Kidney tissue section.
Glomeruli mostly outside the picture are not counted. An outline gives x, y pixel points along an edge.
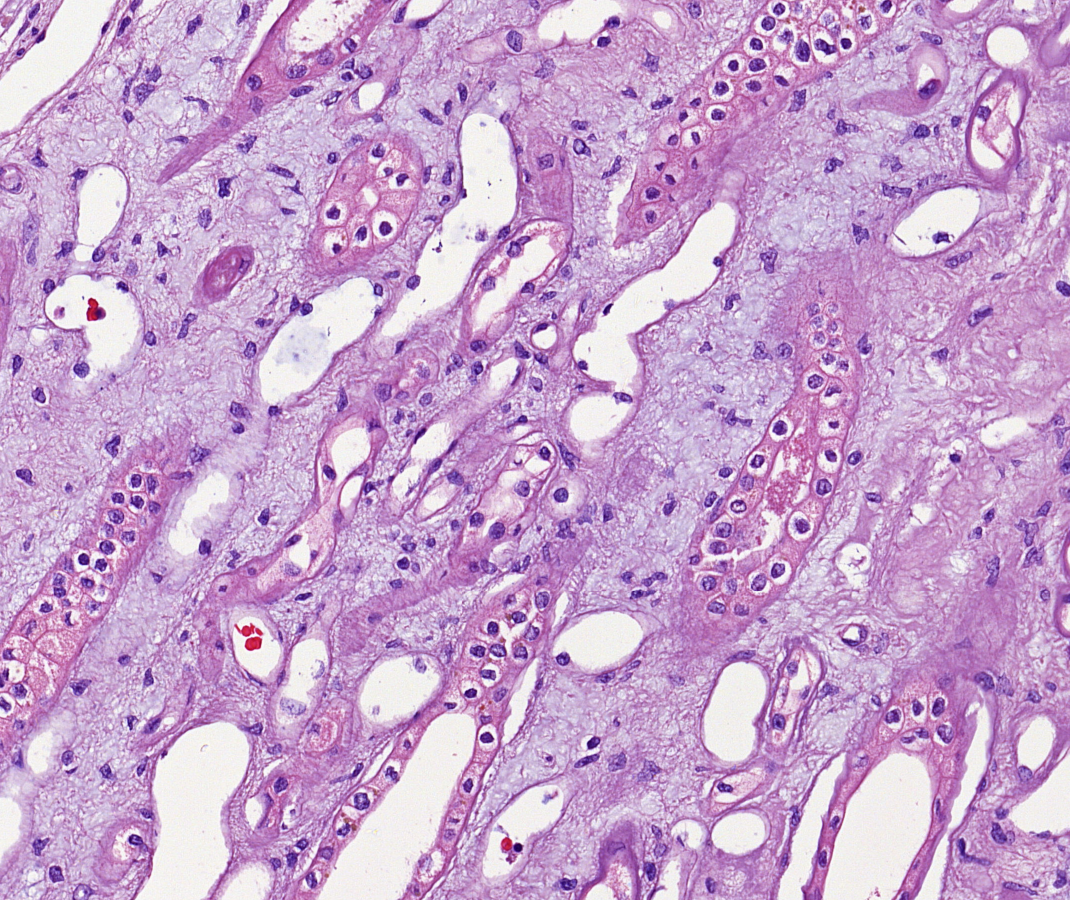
This field holds no glomerulus.